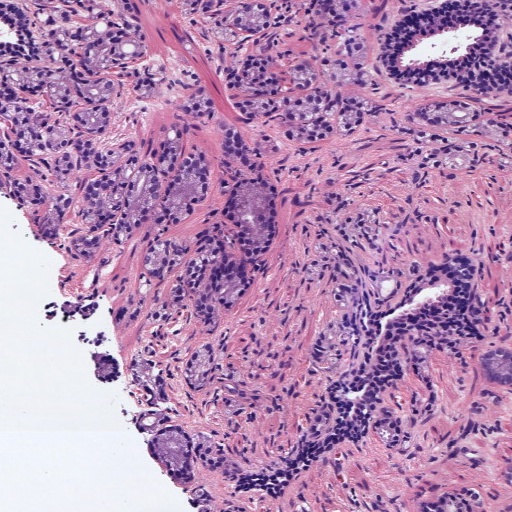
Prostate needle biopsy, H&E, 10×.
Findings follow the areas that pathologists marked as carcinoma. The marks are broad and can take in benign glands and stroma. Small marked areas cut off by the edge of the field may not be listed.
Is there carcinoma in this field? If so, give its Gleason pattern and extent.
Yes: adenocarcinoma of the prostate, Gleason pattern 3.
Pattern 3 in under 5% of the tissue.